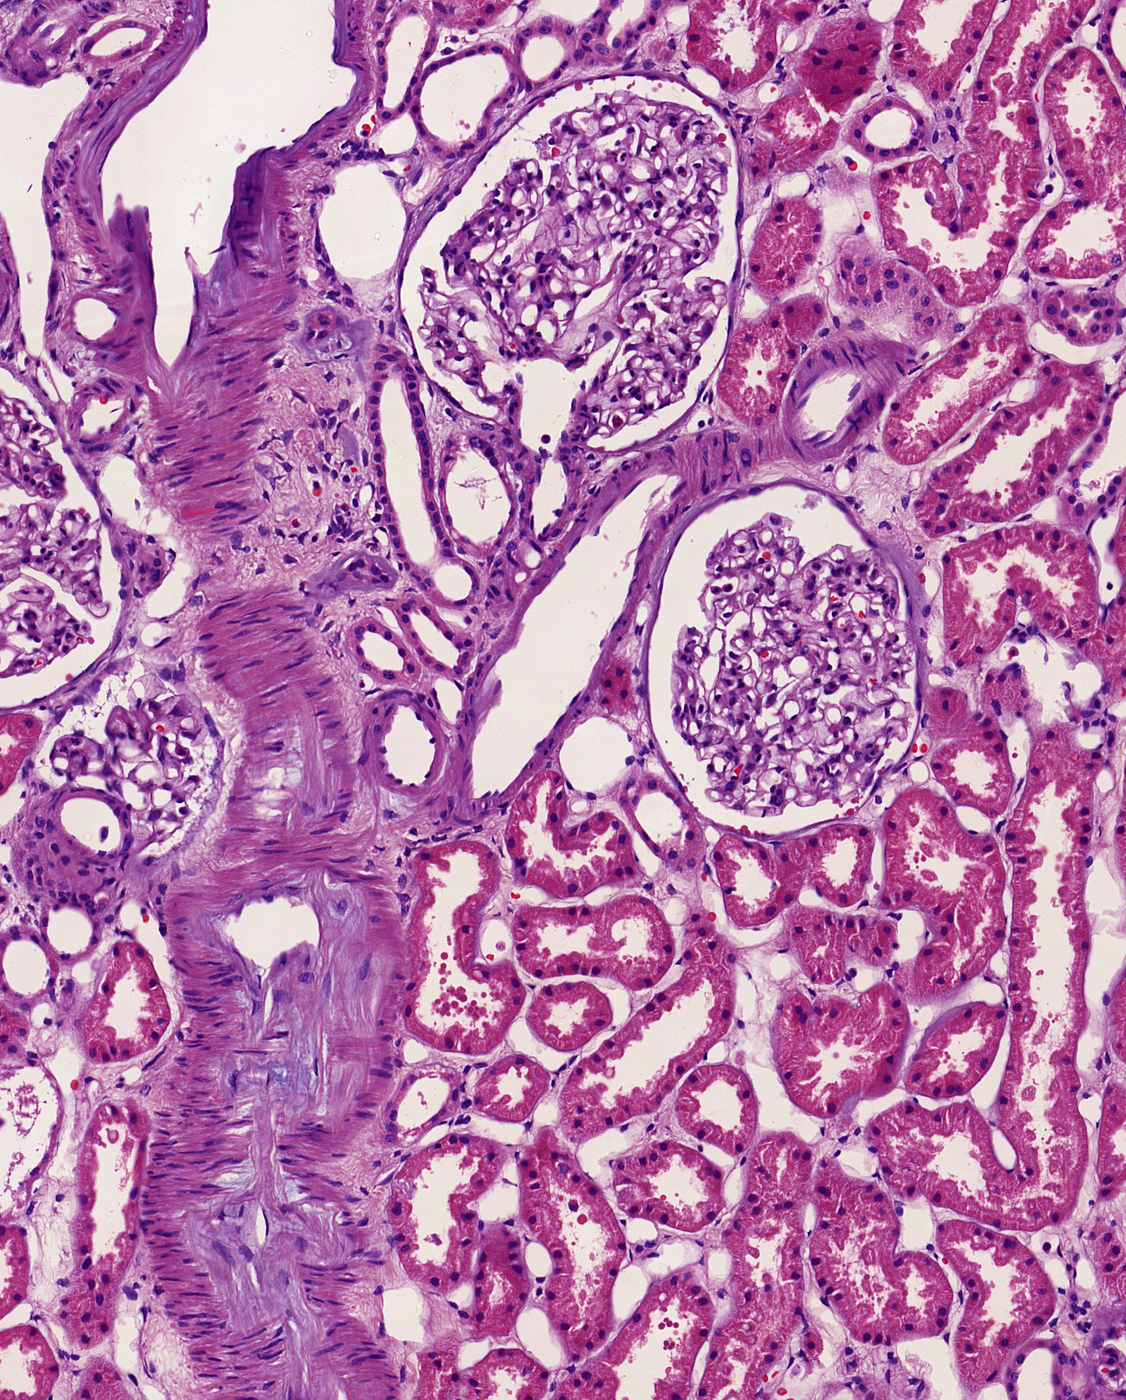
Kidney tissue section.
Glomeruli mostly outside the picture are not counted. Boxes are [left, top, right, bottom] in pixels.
3 glomeruli, none sclerosed.
Normal:
- [0, 349, 138, 728] (cut by the edge)
- [391, 69, 767, 469]
- [623, 474, 926, 847]